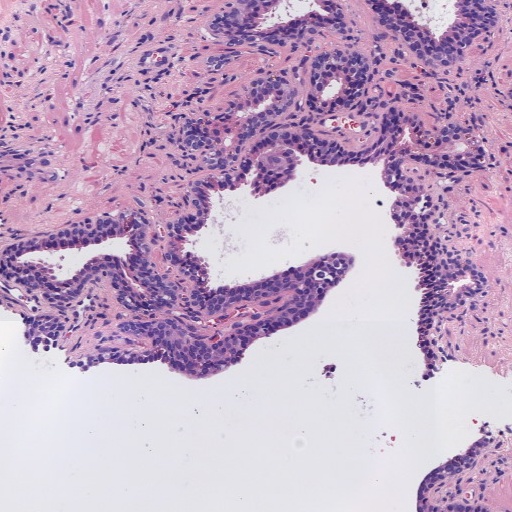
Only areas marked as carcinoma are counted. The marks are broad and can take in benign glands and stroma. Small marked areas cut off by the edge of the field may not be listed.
H&E section of a prostate core biopsy.
Benign prostatic tissue; no carcinoma.